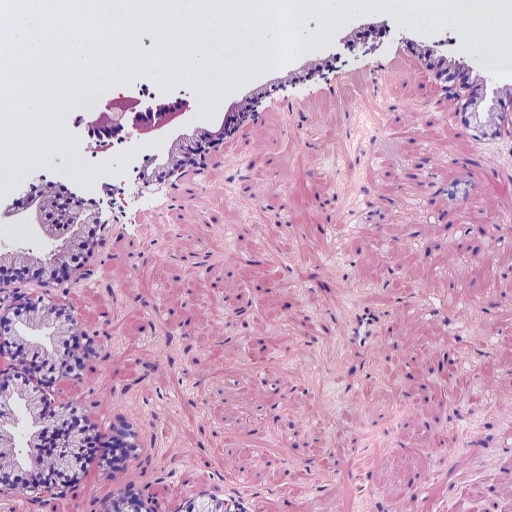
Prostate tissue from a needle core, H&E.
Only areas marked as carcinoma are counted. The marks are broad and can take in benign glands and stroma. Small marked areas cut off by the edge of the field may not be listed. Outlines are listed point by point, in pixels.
Benign prostatic tissue; no carcinoma.